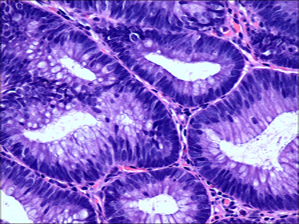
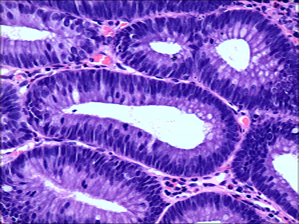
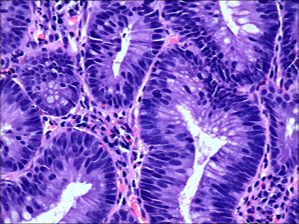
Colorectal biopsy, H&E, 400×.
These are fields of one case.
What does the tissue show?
Low-grade intraepithelial neoplasia.